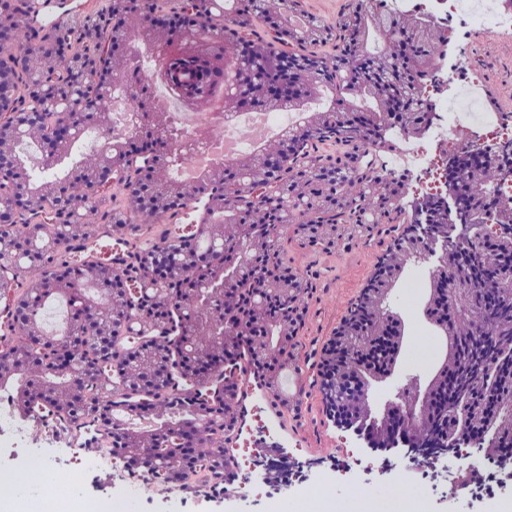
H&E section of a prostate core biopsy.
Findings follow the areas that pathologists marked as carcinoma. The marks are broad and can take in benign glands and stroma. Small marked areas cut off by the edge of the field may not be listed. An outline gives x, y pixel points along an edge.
Diagnosis: adenocarcinoma of the prostate
Gleason pattern 4: about 70% of the tissue
Pattern 4:
(0, 0) (0, 402) (25, 398) (54, 443) (130, 483) (239, 487) (240, 398) (307, 443) (319, 271) (395, 238) (459, 18) (419, 0)